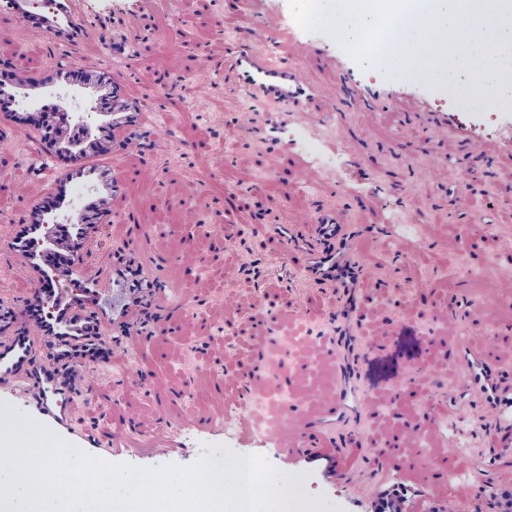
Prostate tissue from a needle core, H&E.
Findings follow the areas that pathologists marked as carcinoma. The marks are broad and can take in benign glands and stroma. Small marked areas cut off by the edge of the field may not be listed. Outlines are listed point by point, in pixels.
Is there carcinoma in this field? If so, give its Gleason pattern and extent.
Benign prostatic tissue; no carcinoma.